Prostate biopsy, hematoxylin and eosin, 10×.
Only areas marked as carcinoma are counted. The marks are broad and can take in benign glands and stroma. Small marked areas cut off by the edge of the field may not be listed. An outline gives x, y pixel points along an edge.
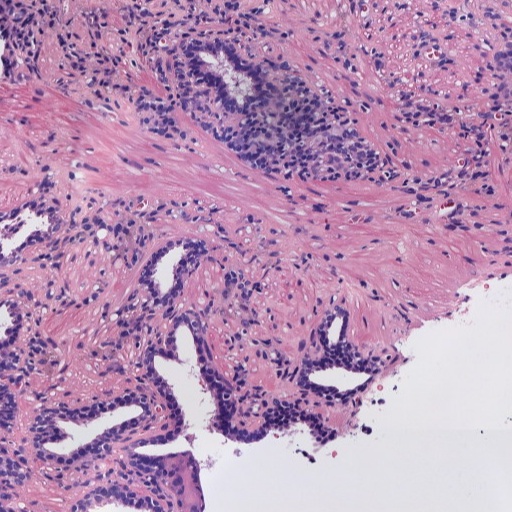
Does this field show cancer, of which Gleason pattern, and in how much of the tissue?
No carcinoma. Benign prostate.